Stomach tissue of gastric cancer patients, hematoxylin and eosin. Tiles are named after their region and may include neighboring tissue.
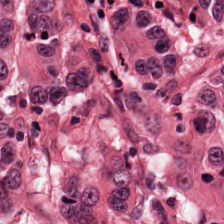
Tissue class: tumor epithelium.
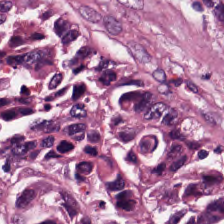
Tissue class: tumor epithelium.